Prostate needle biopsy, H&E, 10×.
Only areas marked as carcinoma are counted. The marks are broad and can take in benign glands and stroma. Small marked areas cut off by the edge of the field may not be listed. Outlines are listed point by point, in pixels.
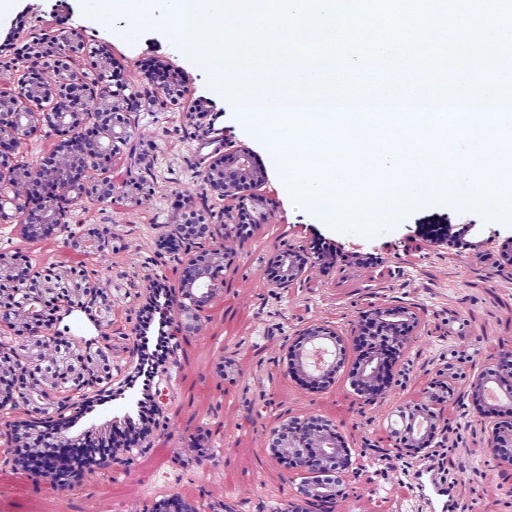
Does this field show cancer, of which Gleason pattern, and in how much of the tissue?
Yes: adenocarcinoma, Gleason pattern 4.
Pattern 4 in about 15% of the tissue.
Cribriform pattern: absent.
Pattern 4:
(122, 87) (65, 85) (45, 115) (43, 148) (29, 155) (0, 145) (0, 416) (15, 405) (55, 411) (101, 392) (123, 373) (122, 351) (113, 344) (69, 347) (54, 338) (54, 326) (73, 306) (103, 328) (118, 324) (121, 313) (100, 262) (49, 246) (77, 205) (136, 210) (156, 200) (157, 184) (138, 170) (90, 177) (115, 170) (132, 154) (136, 108)